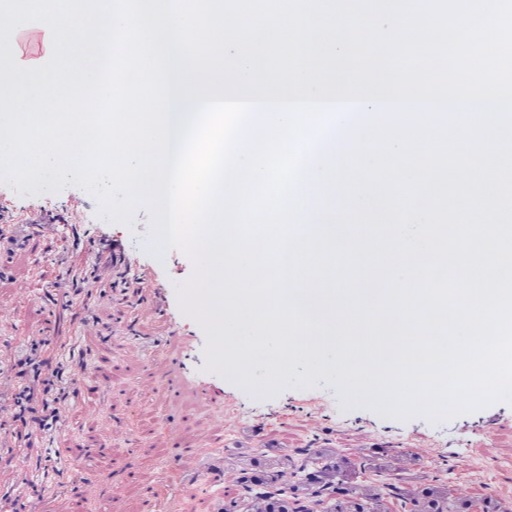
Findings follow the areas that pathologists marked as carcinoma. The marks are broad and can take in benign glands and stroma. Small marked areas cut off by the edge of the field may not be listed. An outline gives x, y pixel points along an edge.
Prostate tissue from a needle core, H&E.
Adenocarcinoma of the prostate, Gleason pattern 5 in about 50% of the tissue.
Pattern 5:
0,299 0,511 511,511 479,495 300,495 229,479 211,442 149,389 122,308